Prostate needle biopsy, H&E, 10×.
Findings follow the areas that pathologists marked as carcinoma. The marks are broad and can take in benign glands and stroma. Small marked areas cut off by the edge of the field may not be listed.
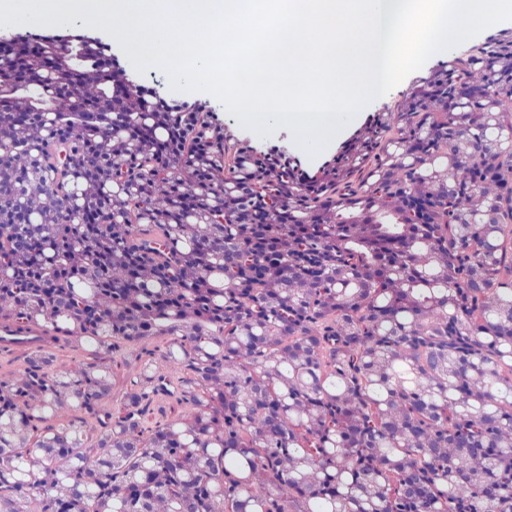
Diagnosis: adenocarcinoma
Gleason pattern 4: nearly all of the tissue
Cribriform pattern: absent.